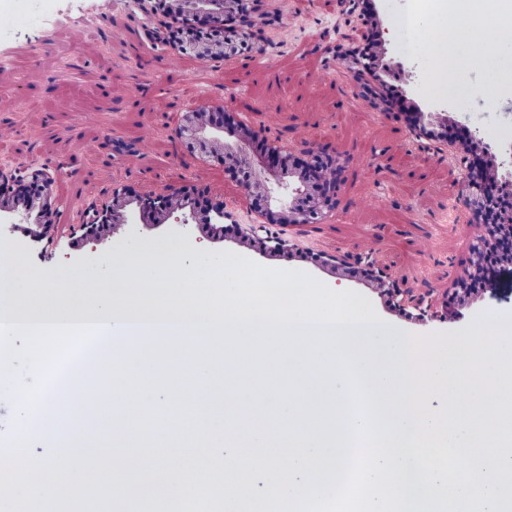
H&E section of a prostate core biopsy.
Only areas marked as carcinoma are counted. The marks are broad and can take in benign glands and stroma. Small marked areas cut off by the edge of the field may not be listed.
Benign prostatic tissue; no carcinoma.